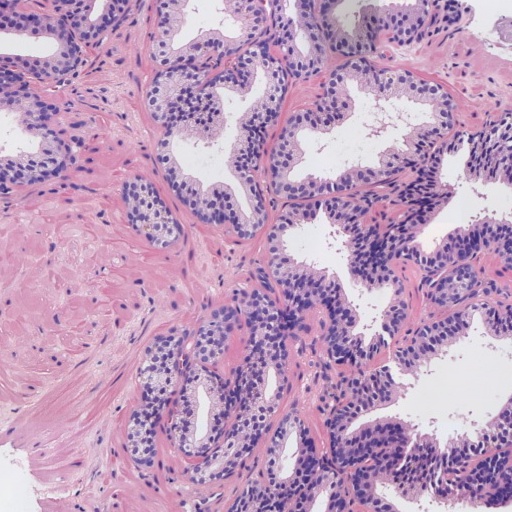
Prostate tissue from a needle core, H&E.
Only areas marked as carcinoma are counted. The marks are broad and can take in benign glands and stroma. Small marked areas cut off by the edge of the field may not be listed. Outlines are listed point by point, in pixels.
Benign prostatic tissue; no carcinoma.